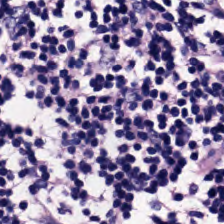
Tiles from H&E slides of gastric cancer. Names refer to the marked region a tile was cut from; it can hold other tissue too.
Region of lymphocyte aggregate.
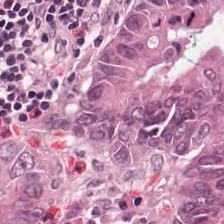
Region of tumor epithelium.